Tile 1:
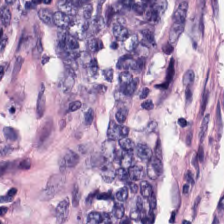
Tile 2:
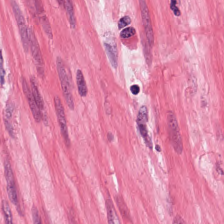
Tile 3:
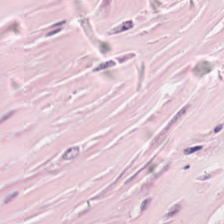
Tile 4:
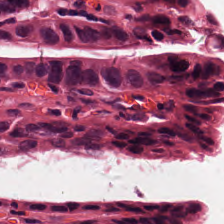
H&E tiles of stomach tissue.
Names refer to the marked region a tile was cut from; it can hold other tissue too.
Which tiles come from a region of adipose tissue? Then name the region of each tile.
None of them.
Tile 1: tumor epithelium.
Tile 2: muscle.
Tile 3: muscle.
Tile 4: tumor epithelium.